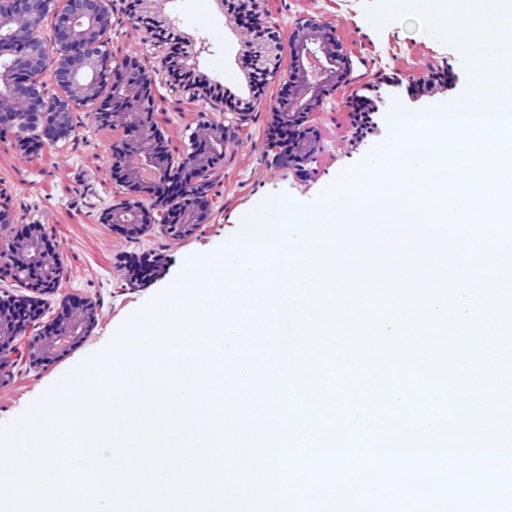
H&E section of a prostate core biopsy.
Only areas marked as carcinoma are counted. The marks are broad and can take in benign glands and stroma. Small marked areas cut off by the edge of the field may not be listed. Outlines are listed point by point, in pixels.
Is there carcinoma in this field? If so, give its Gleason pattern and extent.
Yes: adenocarcinoma, Gleason pattern 3.
Pattern 3 in about 70% of the tissue.
Pattern 3:
338,35 301,32 275,118 230,134 167,111 94,1 0,0 0,397 82,349 226,194 325,152 352,85